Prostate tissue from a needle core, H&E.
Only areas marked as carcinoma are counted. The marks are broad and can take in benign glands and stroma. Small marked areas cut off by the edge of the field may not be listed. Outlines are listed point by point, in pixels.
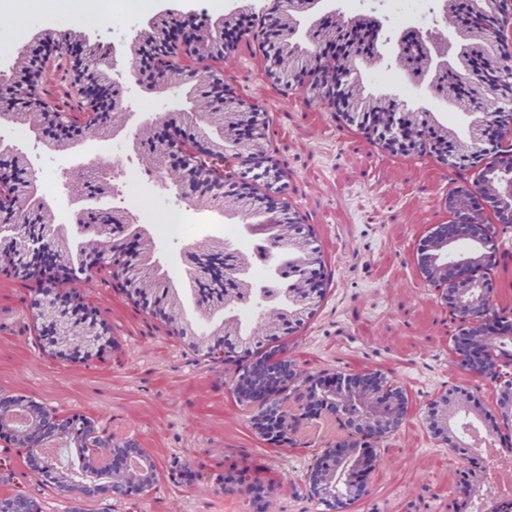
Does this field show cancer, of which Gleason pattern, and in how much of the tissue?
Yes: prostatic adenocarcinoma, Gleason pattern 3.
Pattern 3 in about 20% of the tissue.
Pattern 3:
0,389 0,477 12,496 0,511 118,511 111,495 128,495 122,488 140,451 146,456 143,447 108,441 93,414 56,418 47,397
511,149 476,170 463,188 450,188 439,200 444,218 410,241 419,281 437,293 444,321 460,325 444,337 445,351 490,384 496,407 460,380 439,381 415,403 410,381 391,369 325,368 303,379 285,338 265,348 236,380 233,392 240,406 258,409 243,421 251,445 309,452 319,438 318,415 327,412 339,436 301,473 319,509 357,511 381,468 378,443 418,416 455,466 443,511 511,511